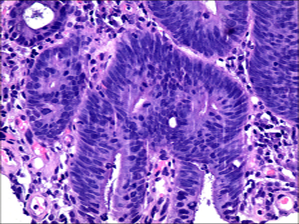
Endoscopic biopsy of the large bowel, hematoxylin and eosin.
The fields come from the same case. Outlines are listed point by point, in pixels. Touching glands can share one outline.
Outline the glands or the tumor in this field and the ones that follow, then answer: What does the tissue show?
Epithelium in the picture above:
11,39 23,47 35,48 38,42 63,30 74,8 69,0 18,0 11,10 8,25
89,39 85,42 73,36 66,43 49,47 38,57 31,81 26,85 27,117 36,136 47,145 65,130 79,103 84,86 80,48
125,32 76,123 80,138 70,180 79,222 105,219 103,190 120,153 113,212 118,223 139,223 148,155 163,149 177,167 168,223 192,223 207,172 217,212 237,223 246,92 225,72 162,44 154,33
149,0 154,17 174,37 207,57 234,49 248,26 246,0
251,0 256,17 250,81 272,111 298,121 298,0
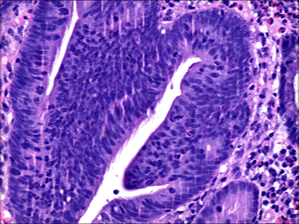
Epithelium in the picture above:
39,0 11,81 16,222 77,223 178,65 196,56 181,93 125,172 127,188 167,187 113,199 91,223 158,223 202,194 248,122 250,38 235,13 195,8 162,30 161,0 76,0 74,36 46,94 72,6
257,188 250,183 230,182 203,209 195,223 253,223 258,206
293,30 282,42 278,112 285,116 284,124 292,143 298,142 298,35
High-grade dysplasia (intraepithelial neoplasia).